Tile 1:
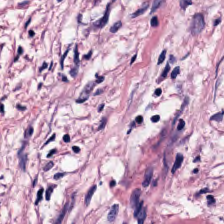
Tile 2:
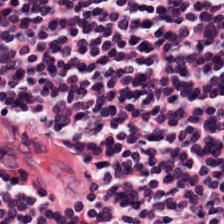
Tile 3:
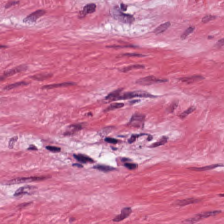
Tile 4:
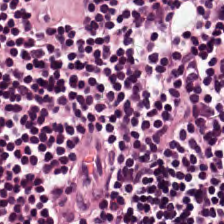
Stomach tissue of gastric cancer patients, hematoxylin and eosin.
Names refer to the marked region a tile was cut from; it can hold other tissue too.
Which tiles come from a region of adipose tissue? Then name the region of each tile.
None of them.
Tile 1: stroma.
Tile 2: lymphocyte aggregate.
Tile 3: smooth muscle.
Tile 4: lymphocyte aggregate.